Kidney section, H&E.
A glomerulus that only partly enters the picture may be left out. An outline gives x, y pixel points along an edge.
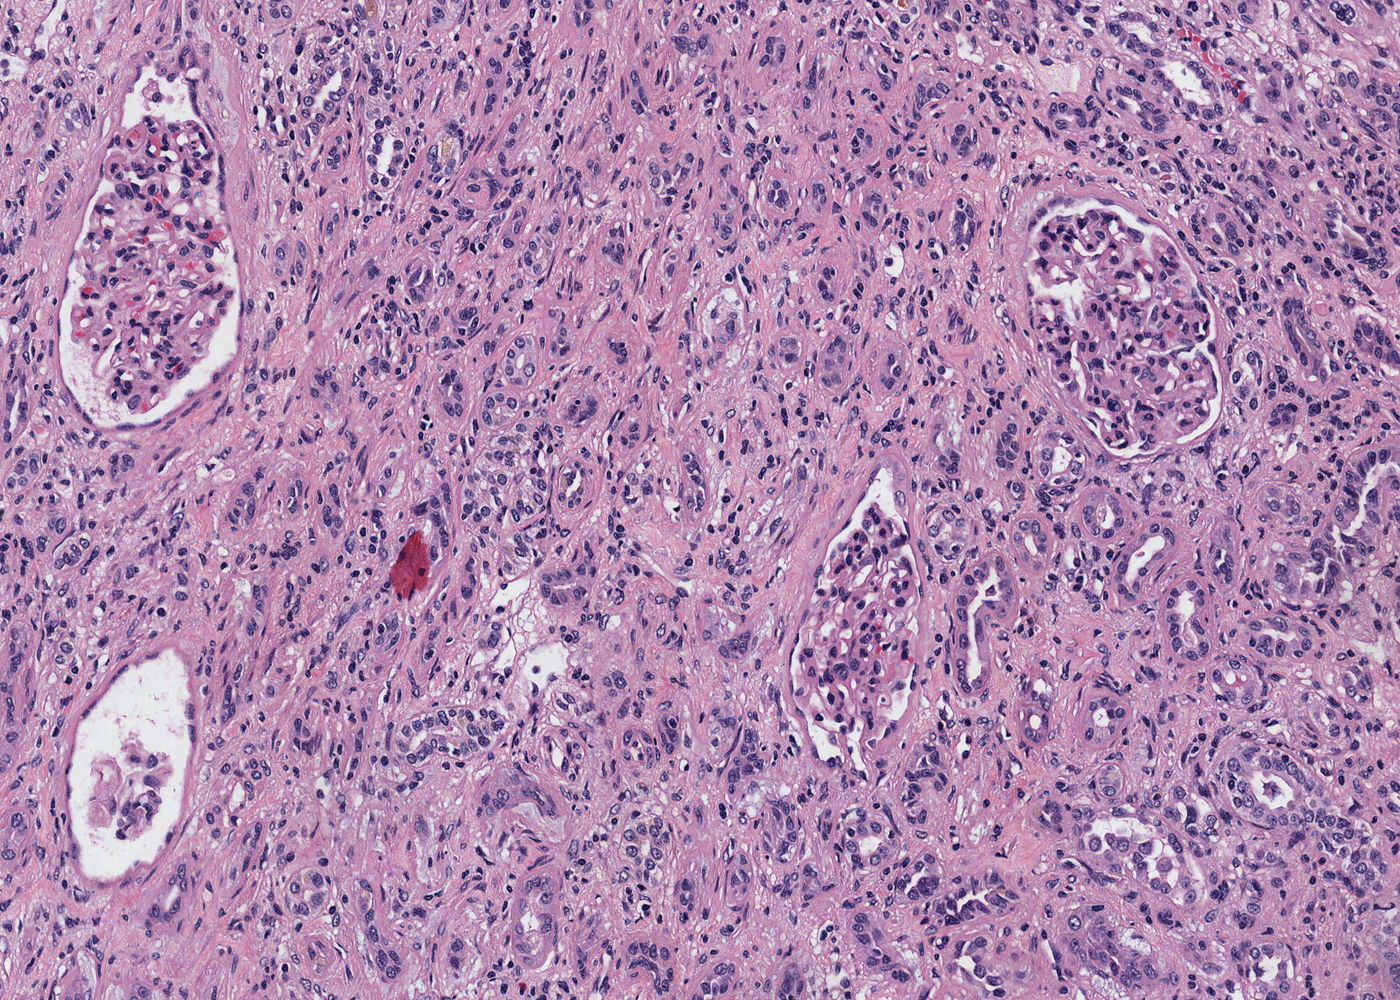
4 glomeruli, none sclerotic.
Non-sclerosed:
- 179,44 129,65 48,309 55,372 79,421 130,437 184,421 229,389 248,342 257,183 218,81
- 179,644 126,654 57,740 48,792 57,844 95,887 146,876 184,832 205,690
- 882,446 807,521 786,578 783,694 794,738 827,780 880,784 917,747 942,584 916,480
- 1064,177 1017,207 1007,263 1020,365 1044,412 1084,447 1135,463 1192,455 1231,419 1240,369 1214,264 1137,186